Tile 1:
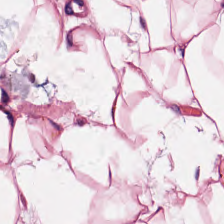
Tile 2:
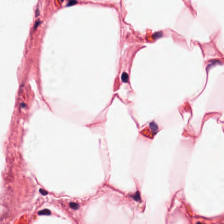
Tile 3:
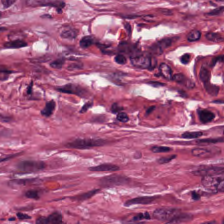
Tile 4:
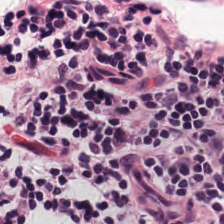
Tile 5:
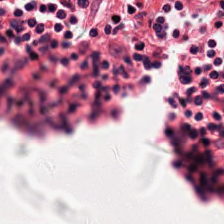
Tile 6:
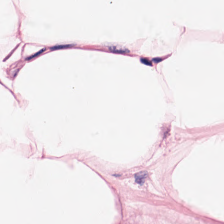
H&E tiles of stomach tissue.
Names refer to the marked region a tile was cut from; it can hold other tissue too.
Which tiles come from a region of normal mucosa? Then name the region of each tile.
None of them.
Tile 1: adipose tissue.
Tile 2: adipose tissue.
Tile 3: stroma.
Tile 4: lymphocyte aggregate.
Tile 5: debris.
Tile 6: adipose tissue.